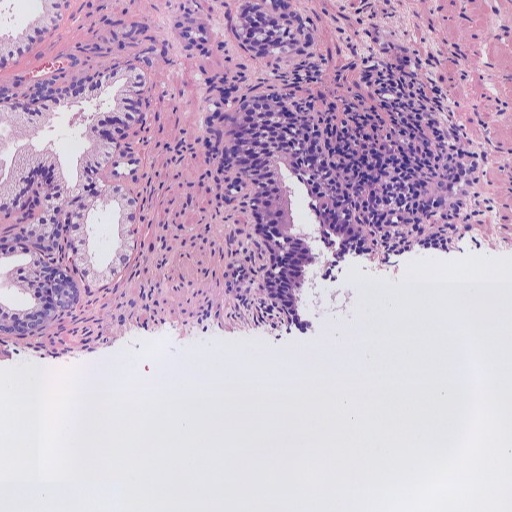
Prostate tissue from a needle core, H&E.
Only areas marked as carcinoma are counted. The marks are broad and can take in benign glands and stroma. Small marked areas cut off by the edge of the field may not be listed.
Benign prostatic tissue; no carcinoma.